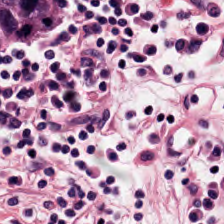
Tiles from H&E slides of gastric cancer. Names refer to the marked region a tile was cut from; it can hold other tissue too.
Region of lymphocyte aggregate.
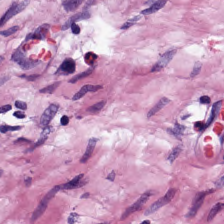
Region of muscle.
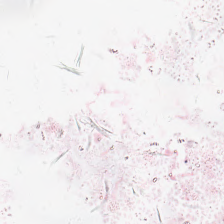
Region of mucus.
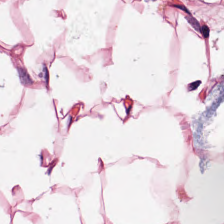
Region of adipose tissue.
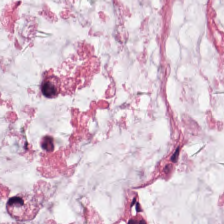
Region of mucus.
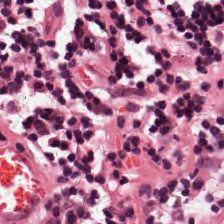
Region of lymphocyte aggregate.
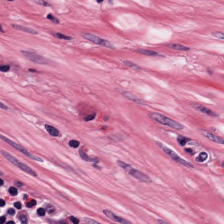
Region of muscle.
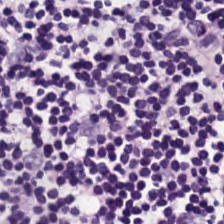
Region of lymphocyte aggregate.